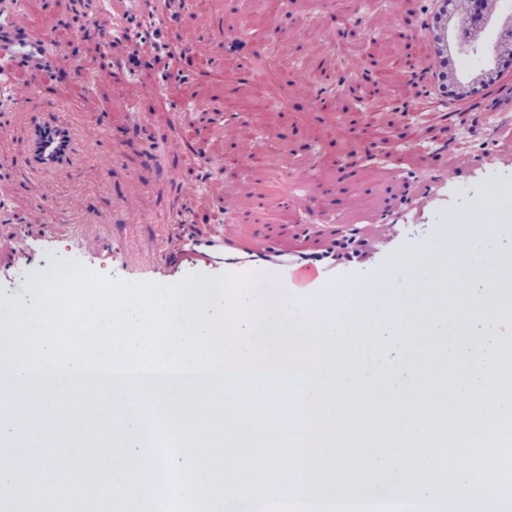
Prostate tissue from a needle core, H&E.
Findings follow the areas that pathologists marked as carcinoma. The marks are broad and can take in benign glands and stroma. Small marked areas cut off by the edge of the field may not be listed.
No carcinoma. Benign prostate.